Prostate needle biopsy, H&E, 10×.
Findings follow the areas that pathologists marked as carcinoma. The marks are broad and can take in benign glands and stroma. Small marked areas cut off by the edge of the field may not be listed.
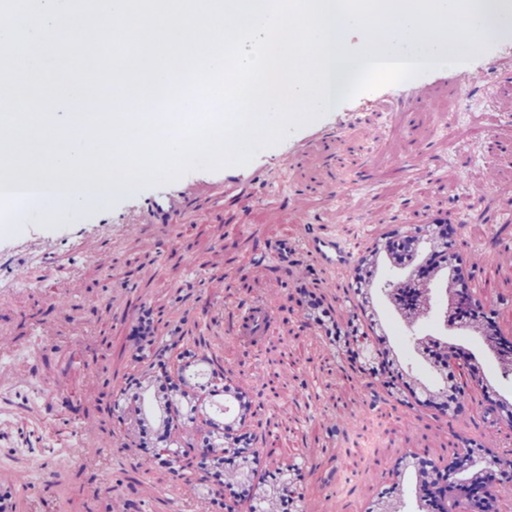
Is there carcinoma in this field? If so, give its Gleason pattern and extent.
Yes: prostatic adenocarcinoma, Gleason pattern 4.
Pattern 4 in about 15% of the tissue.
Cribriform pattern: absent.